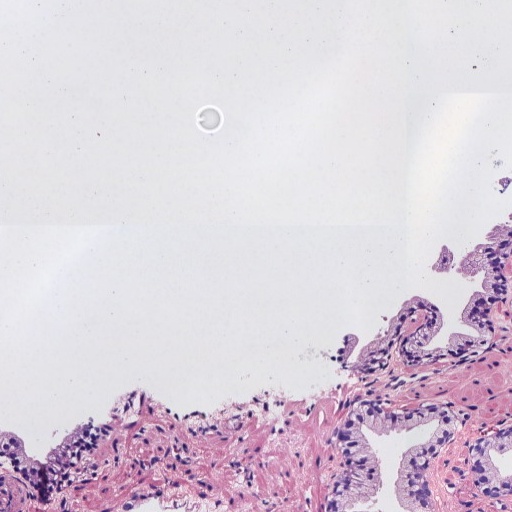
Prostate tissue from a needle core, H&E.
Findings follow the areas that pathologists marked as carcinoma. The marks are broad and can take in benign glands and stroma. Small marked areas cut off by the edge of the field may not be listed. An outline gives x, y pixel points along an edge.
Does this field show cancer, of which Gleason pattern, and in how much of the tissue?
No carcinoma. Benign prostate.